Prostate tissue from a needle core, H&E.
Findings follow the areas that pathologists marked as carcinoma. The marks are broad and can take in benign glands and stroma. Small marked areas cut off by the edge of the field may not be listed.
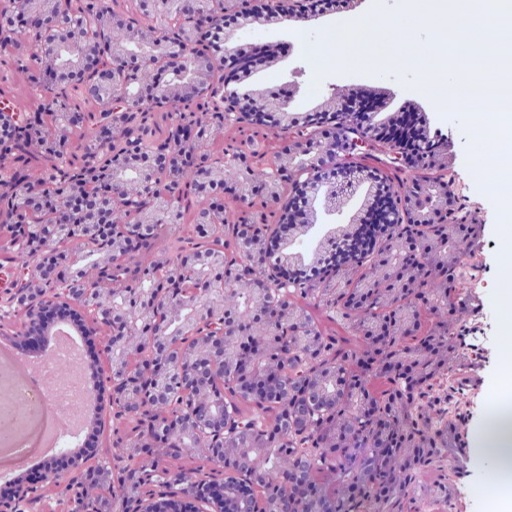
Adenocarcinoma, Gleason pattern 4 in about 65% of the tissue.
Cribriform pattern: absent.